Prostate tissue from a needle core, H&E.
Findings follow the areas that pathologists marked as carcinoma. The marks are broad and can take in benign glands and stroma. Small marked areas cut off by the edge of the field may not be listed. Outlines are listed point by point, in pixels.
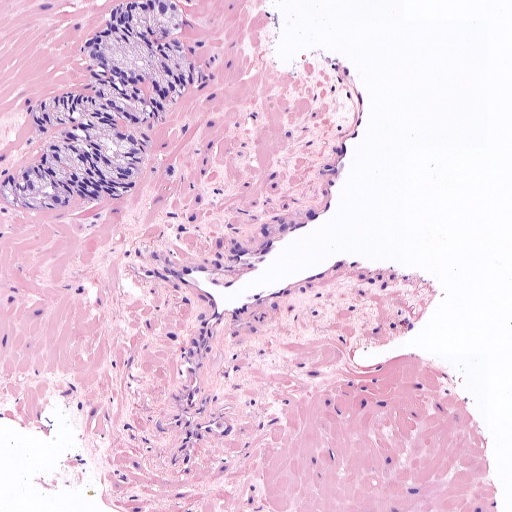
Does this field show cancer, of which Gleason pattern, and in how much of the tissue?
Yes: prostatic adenocarcinoma, Gleason pattern 4.
Pattern 4 in about 15% of the tissue.
No cribriform glands.
Pattern 4:
206,0 126,0 106,7 102,28 78,43 92,85 61,89 31,109 33,129 60,130 39,157 0,177 6,212 58,211 74,195 98,208 104,197 119,203 133,195 144,178 150,134 179,98 209,79 205,68 185,63 178,40 181,11